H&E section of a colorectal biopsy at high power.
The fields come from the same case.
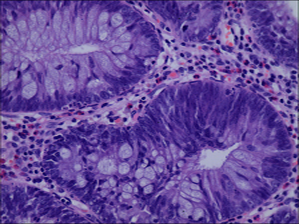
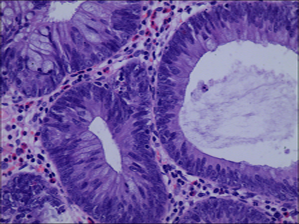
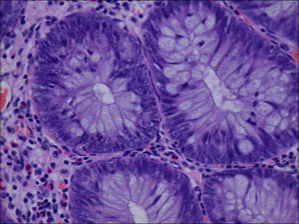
Impression: high-grade intraepithelial neoplasia.